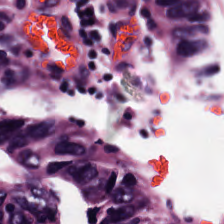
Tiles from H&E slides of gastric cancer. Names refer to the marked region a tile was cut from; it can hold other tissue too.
Tissue class: tumor epithelium.
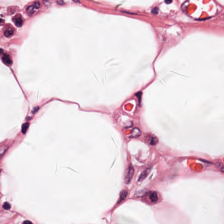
Tissue class: adipose tissue.
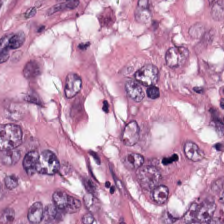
Tissue class: tumor epithelium.
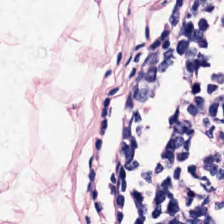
Tissue class: lymphocyte aggregate.
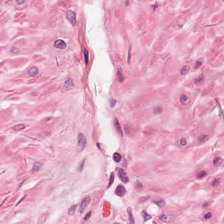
Tissue class: muscle.
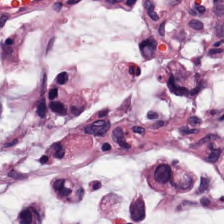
Tissue class: tumor epithelium.